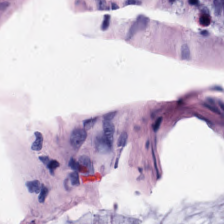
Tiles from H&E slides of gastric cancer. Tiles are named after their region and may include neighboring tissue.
Tissue class: mucus.
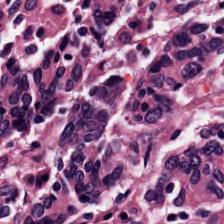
Tissue class: tumor epithelium.
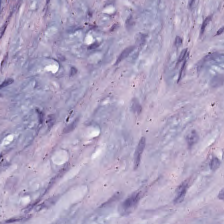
Tissue class: mucus.
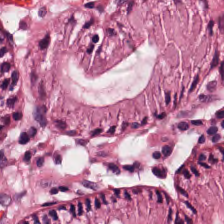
Tissue class: normal mucosa.